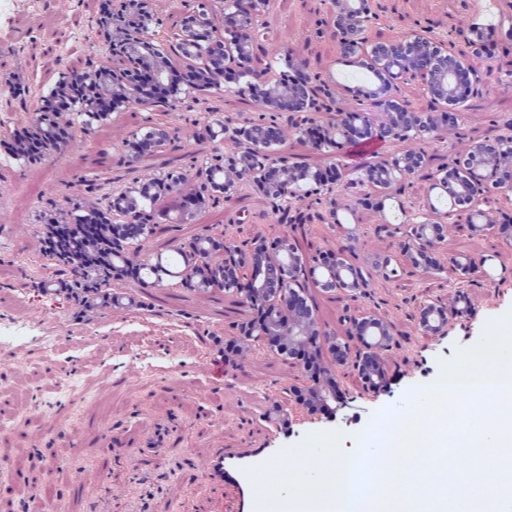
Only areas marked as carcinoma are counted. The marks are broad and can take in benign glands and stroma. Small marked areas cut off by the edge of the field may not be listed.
Prostate biopsy, hematoxylin and eosin, 10×.
Adenocarcinoma of the prostate, Gleason pattern 4 in about 35% and pattern 3 in about 5% of the tissue.
Cribriform pattern: absent.